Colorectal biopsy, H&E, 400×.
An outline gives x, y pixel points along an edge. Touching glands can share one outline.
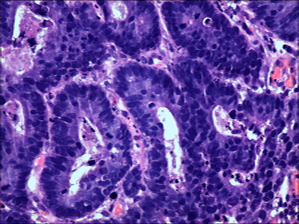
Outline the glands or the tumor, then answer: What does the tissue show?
Tumor epithelium:
(150, 0) (124, 0) (128, 11) (122, 21) (113, 17) (107, 0) (0, 0) (0, 46) (11, 45) (13, 18) (22, 4) (54, 25) (33, 67) (0, 90) (0, 200) (8, 207) (0, 208) (0, 223) (34, 223) (27, 180) (47, 139) (43, 95) (59, 80) (97, 68) (108, 56) (109, 42) (128, 54) (154, 49) (160, 32)
(91, 84) (70, 82) (49, 103) (55, 115) (53, 141) (43, 165) (40, 190) (44, 204) (57, 217) (94, 211) (131, 164) (129, 133) (111, 112) (101, 89)
(163, 0) (168, 32) (187, 50) (172, 67) (181, 85) (137, 63) (120, 67) (111, 83) (150, 138) (151, 194) (135, 203) (144, 189) (137, 166) (123, 182) (133, 199) (126, 213) (88, 223) (260, 223) (298, 169) (298, 99) (256, 94) (238, 103) (224, 80) (240, 76) (253, 88) (260, 67) (246, 37) (212, 0)
(246, 0) (255, 18) (263, 19) (277, 36) (285, 40) (298, 40) (298, 0)
Colorectal adenocarcinoma.